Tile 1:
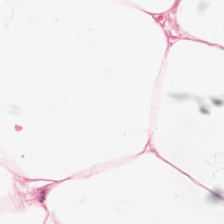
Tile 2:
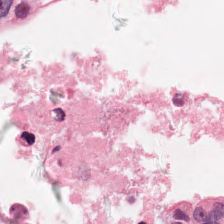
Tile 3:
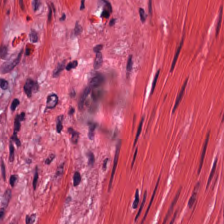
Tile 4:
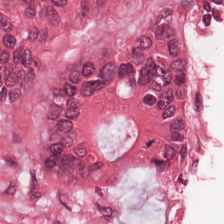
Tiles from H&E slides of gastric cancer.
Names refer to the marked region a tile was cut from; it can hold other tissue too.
Tile 1: adipose tissue.
Tile 2: debris.
Tile 3: smooth muscle.
Tile 4: tumor epithelium.